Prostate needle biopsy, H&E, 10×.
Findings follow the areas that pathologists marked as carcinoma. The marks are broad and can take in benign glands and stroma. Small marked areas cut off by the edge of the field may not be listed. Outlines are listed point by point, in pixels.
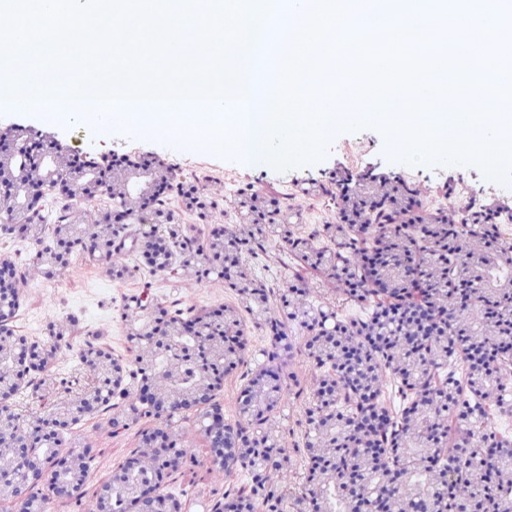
Prostatic adenocarcinoma, Gleason pattern 4 in nearly all of the tissue.
No cribriform glands.
Pattern 4:
0,123 0,511 511,511 511,194 384,169 366,131 271,177